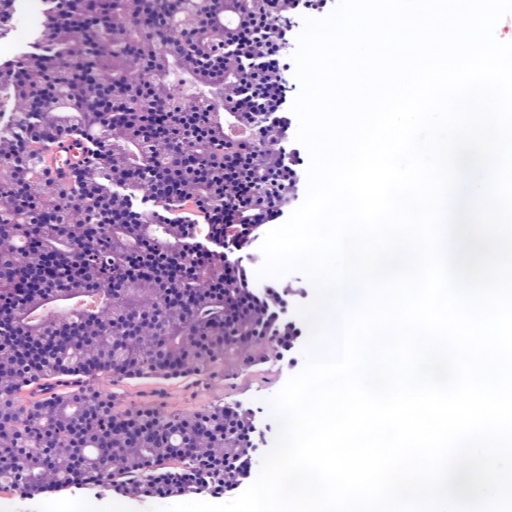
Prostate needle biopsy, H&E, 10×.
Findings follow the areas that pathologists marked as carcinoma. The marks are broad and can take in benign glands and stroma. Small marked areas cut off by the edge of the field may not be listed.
Diagnosis: prostatic adenocarcinoma
Gleason pattern 4: about 45% of the tissue
Cribriform glands are present.